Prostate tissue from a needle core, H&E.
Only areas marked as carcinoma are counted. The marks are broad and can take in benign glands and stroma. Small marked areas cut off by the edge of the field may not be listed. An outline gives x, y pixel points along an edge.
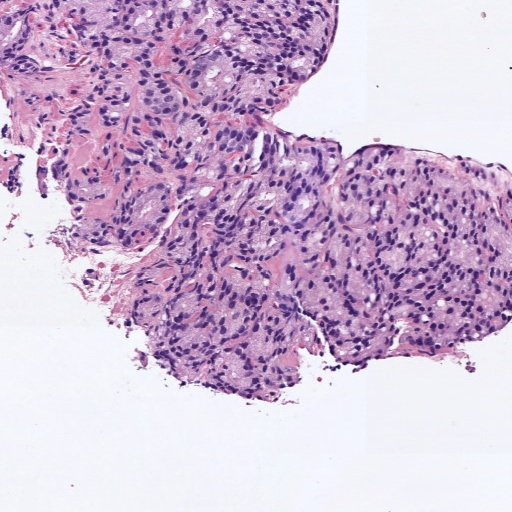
Adenocarcinoma of the prostate, Gleason pattern 4 in nearly all of the tissue.
Pattern 4:
0,0 0,193 31,169 61,196 47,247 295,402 305,359 319,385 391,360 472,376 511,330 511,162 281,124 342,0